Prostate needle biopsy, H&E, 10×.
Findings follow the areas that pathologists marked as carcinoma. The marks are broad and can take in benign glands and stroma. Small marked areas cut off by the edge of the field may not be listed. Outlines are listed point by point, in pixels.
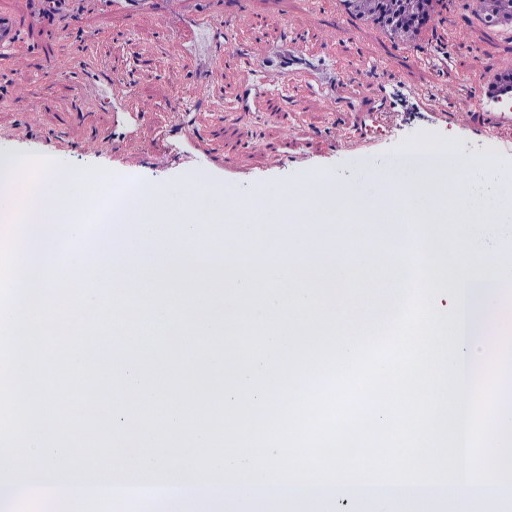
Adenocarcinoma, Gleason pattern 5 in about 10% of the tissue.
Pattern 5:
39,0 41,3 44,4 44,10 46,11 48,16 51,16 55,22 57,22 59,25 67,26 68,28 72,28 80,31 82,33 84,32 86,33 85,26 83,25 82,21 85,19 87,13 99,4 107,3 110,7 117,9 134,9 135,10 148,10 149,9 150,10 159,7 161,4 167,3 174,4 188,3 192,5 199,5 205,1 205,0 165,0 164,1 163,0
334,0 336,14 355,24 365,26 375,23 387,42 394,46 408,45 420,38 436,19 444,3 449,3 460,15 478,26 486,39 486,102 511,96 511,67 502,63 492,47 492,28 495,23 511,15 511,0